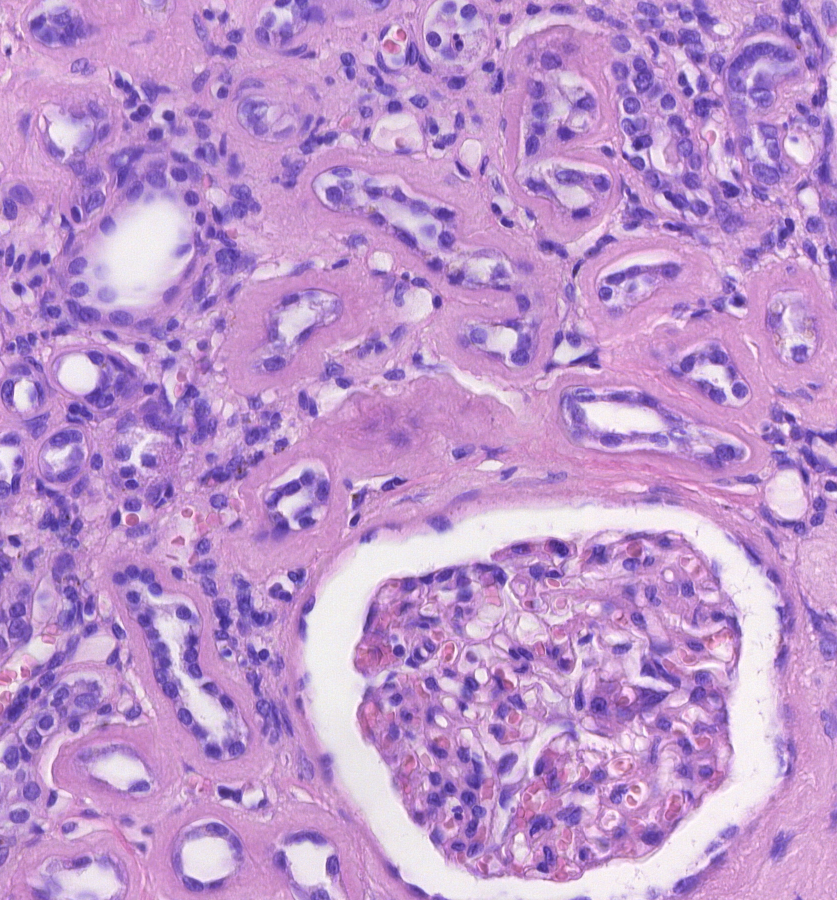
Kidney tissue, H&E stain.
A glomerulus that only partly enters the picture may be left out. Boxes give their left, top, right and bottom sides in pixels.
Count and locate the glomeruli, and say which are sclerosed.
One normal glomerulus.
Normal:
- left=262, top=483, right=805, bottom=899 (cut by the edge)